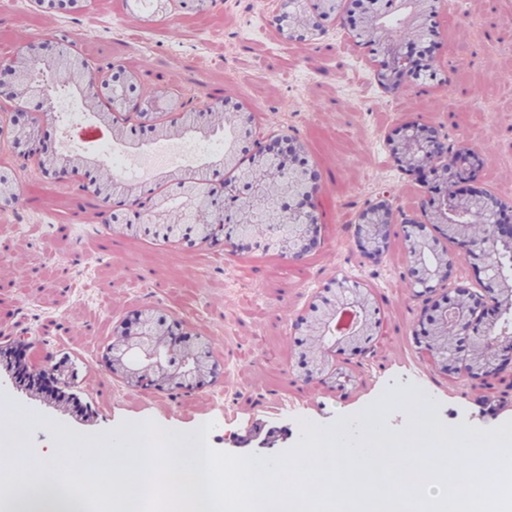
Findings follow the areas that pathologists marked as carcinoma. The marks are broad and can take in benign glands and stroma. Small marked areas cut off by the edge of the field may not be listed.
H&E section of a prostate core biopsy.
Prostatic adenocarcinoma, Gleason pattern 3 in about 75% of the tissue.